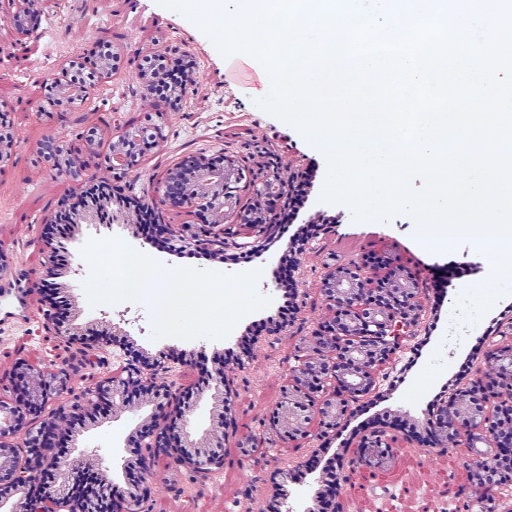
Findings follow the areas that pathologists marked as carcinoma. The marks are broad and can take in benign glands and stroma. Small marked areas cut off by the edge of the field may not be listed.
Prostate tissue from a needle core, H&E.
Diagnosis: adenocarcinoma
Gleason pattern 4: about 5% of the tissue
No cribriform glands.